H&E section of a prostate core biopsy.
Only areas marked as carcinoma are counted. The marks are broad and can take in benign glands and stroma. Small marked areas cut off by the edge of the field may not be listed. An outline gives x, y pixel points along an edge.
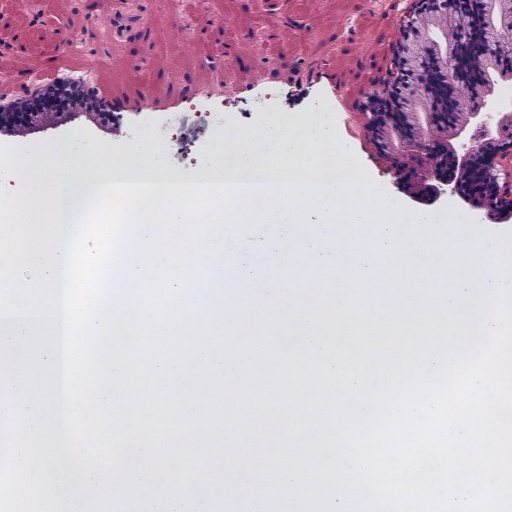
No carcinoma. Benign prostate.